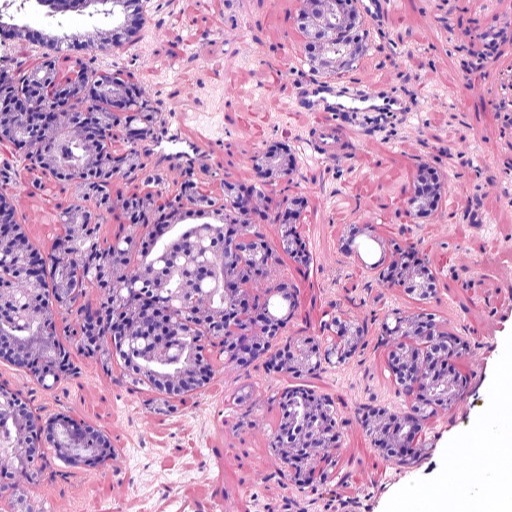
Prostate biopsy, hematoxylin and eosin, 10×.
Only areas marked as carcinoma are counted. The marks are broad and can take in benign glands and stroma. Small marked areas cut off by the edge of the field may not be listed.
Adenocarcinoma, Gleason pattern 4 in about 45% and pattern 3 in under 5% of the tissue.
No cribriform glands.